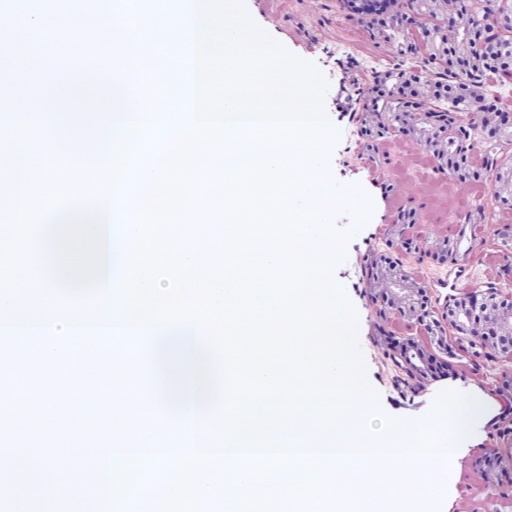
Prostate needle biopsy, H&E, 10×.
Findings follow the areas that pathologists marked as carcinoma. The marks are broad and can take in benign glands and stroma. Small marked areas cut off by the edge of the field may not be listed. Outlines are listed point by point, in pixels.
Diagnosis: prostatic adenocarcinoma
Gleason pattern 4: about 35% of the tissue
Pattern 4:
(405, 0) (365, 45) (353, 103) (371, 111) (373, 133) (417, 170) (481, 181) (511, 162) (511, 0)